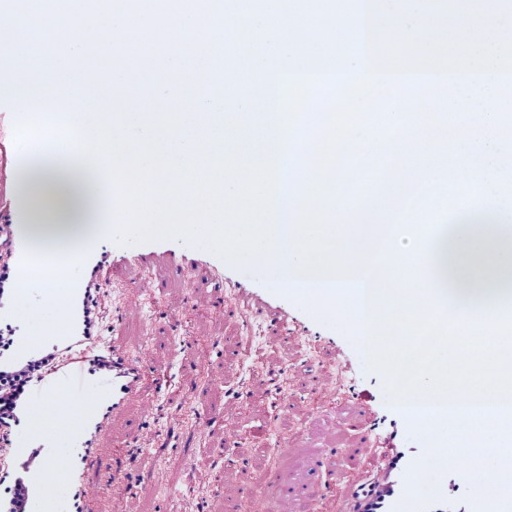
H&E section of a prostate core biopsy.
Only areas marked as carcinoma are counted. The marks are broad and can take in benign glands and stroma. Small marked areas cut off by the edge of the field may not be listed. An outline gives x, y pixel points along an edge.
Benign prostatic tissue; no carcinoma.